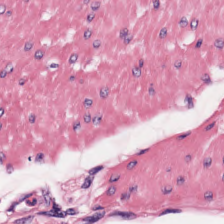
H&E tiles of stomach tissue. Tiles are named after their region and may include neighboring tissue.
Tissue type: smooth muscle.
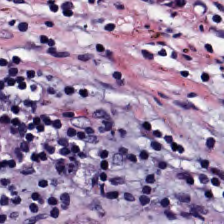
Tissue type: lymphocyte aggregate.
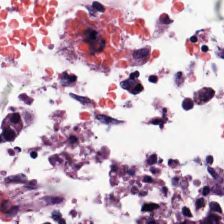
Tissue type: debris.
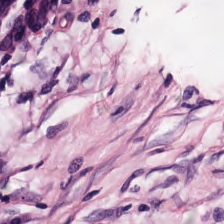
Tissue type: stroma.
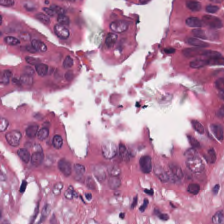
Tissue type: tumor epithelium.
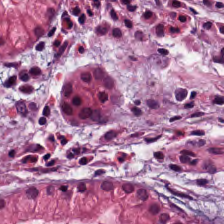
Tissue type: normal gastric mucosa.